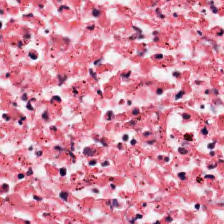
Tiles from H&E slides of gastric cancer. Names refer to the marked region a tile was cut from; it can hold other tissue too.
Debris.
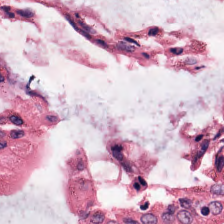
Mucus.
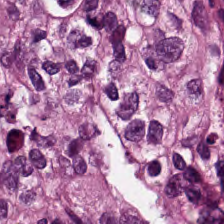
Tumor epithelium.
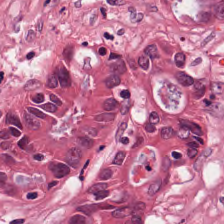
Tumor epithelium.
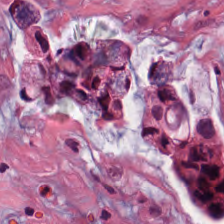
Tumor epithelium.
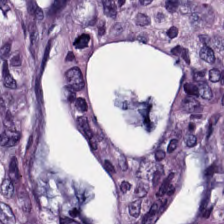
Tumor epithelium.
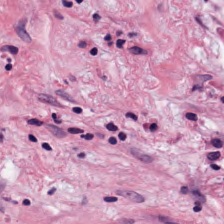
Stroma.
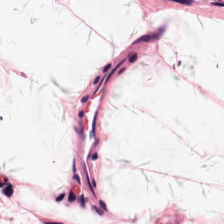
Adipose tissue.